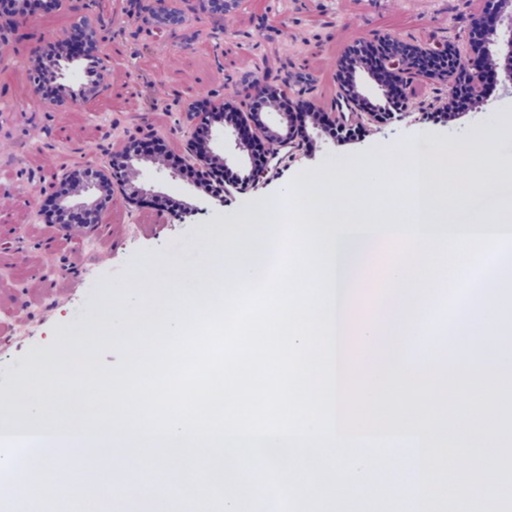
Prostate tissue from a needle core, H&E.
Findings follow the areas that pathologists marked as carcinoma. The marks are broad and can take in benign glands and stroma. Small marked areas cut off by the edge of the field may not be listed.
No carcinoma. Benign prostate.